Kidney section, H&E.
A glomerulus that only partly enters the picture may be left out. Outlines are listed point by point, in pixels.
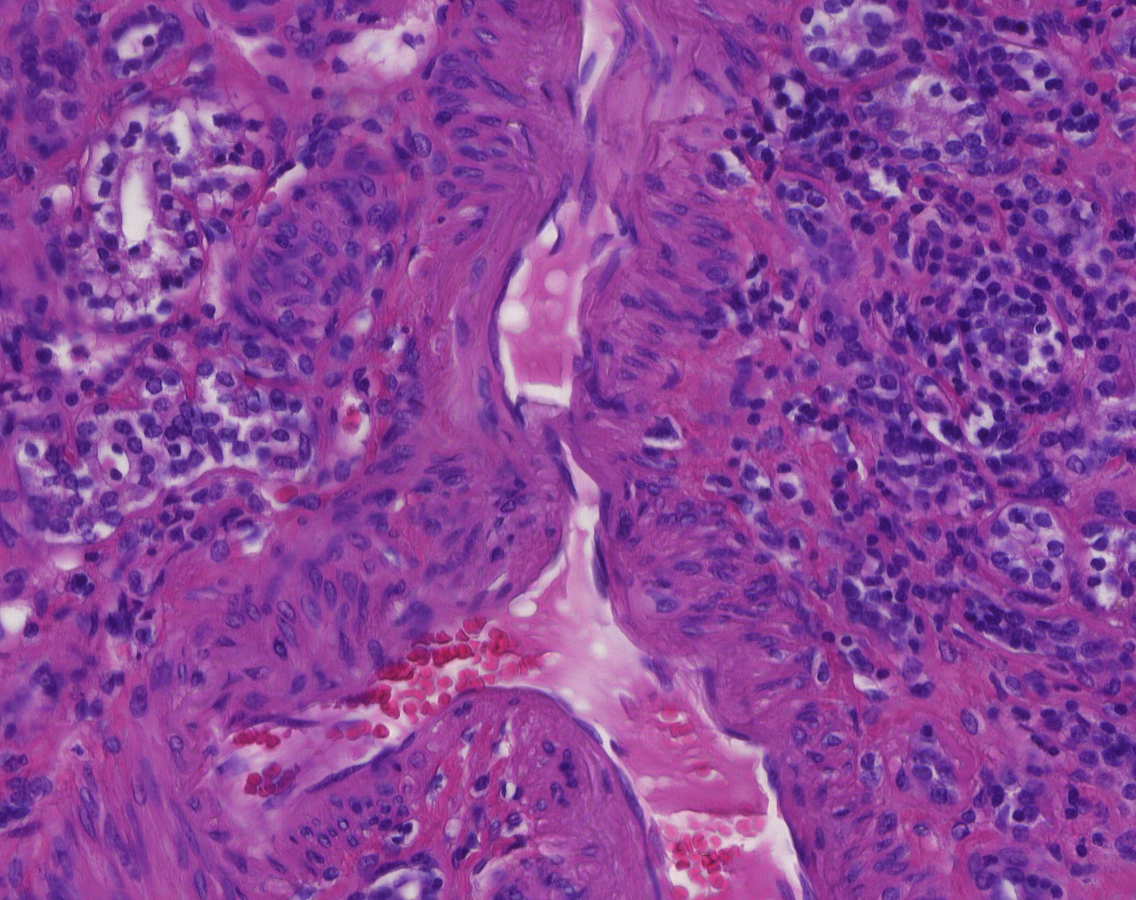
No glomeruli in this field.